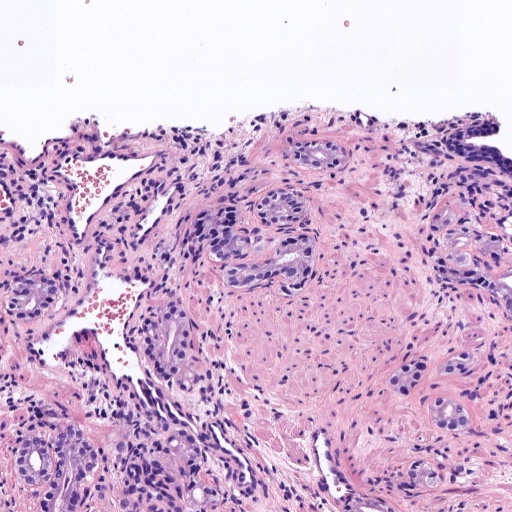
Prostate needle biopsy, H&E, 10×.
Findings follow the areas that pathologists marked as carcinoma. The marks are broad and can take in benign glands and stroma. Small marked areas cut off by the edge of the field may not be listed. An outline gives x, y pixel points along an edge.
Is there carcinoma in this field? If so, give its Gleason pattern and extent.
Yes: adenocarcinoma of the prostate, Gleason patterns 3 and 4.
Pattern 3 in about 10% and pattern 4 in under 5% of the tissue.
Pattern 3:
(24, 275) (22, 278) (16, 279) (13, 282) (10, 293) (4, 301) (4, 306) (10, 317) (15, 321) (28, 322) (29, 324) (31, 322) (37, 322) (38, 324) (41, 319) (46, 318) (55, 309) (60, 294) (57, 282) (48, 275)
(79, 422) (64, 422) (49, 442) (41, 435) (27, 435) (14, 450) (12, 472) (16, 481) (45, 489) (39, 500) (39, 511) (77, 511) (81, 491) (97, 463) (95, 450)
(340, 144) (335, 141) (296, 141) (288, 148) (297, 172) (295, 181) (264, 191) (250, 202) (250, 215) (259, 224) (275, 228) (280, 239) (263, 256) (242, 257) (217, 268) (216, 281) (227, 293) (260, 288) (277, 299) (287, 300) (298, 297) (309, 287) (315, 266) (315, 253) (309, 241) (320, 231) (322, 224) (318, 192) (345, 165) (346, 155)
Pattern 4:
(423, 216) (421, 234) (423, 240) (436, 250) (434, 262) (438, 275) (448, 282) (477, 291) (492, 310) (505, 318) (511, 318) (511, 266) (497, 268) (504, 247) (495, 229) (458, 219) (445, 209) (437, 209)